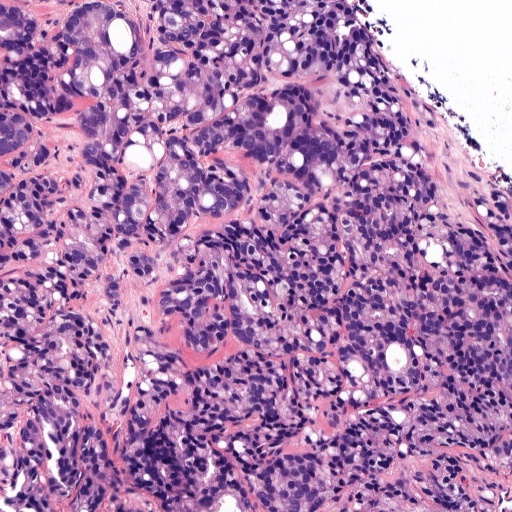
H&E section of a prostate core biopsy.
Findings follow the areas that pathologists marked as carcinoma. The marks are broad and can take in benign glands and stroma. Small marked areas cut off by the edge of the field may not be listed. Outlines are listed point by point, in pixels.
Prostatic adenocarcinoma, Gleason pattern 4 in about 65% of the tissue.
No cribriform glands.
Pattern 4:
0,57 0,238 42,235 62,190 55,174 24,178 1,160 31,145 40,121 89,97 74,129 91,141 81,160 104,177 84,205 112,216 127,250 165,251 202,220 205,158 225,161 226,146 283,181 322,190 344,145 319,124 315,93 296,83 353,56 358,25 346,0 163,0 149,20 141,80 147,43 135,16 84,0 36,49
125,444 125,469 135,486 158,510 257,511 228,477 221,452 212,438 220,426 190,425 176,418 163,418
403,158 351,174 345,224 333,203 279,236 248,207 219,214 153,293 186,352 234,338 189,375 186,408 205,423 258,411 229,453 266,511 318,511 418,452 436,454 369,487 371,509 475,511 448,452 497,451 511,433 511,287 481,236 434,216 432,179